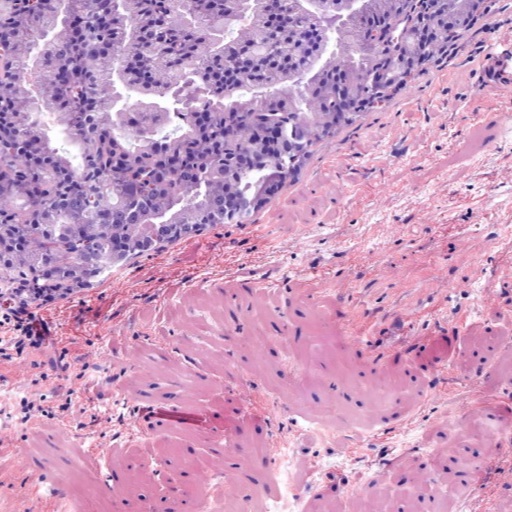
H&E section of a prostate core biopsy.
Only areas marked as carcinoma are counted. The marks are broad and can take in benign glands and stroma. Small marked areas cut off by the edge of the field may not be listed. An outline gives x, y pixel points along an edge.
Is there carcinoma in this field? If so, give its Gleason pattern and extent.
Yes: prostatic adenocarcinoma, Gleason pattern 4.
Pattern 4 in about 35% of the tissue.
Pattern 4:
0,295 256,217 511,34 511,0 0,0